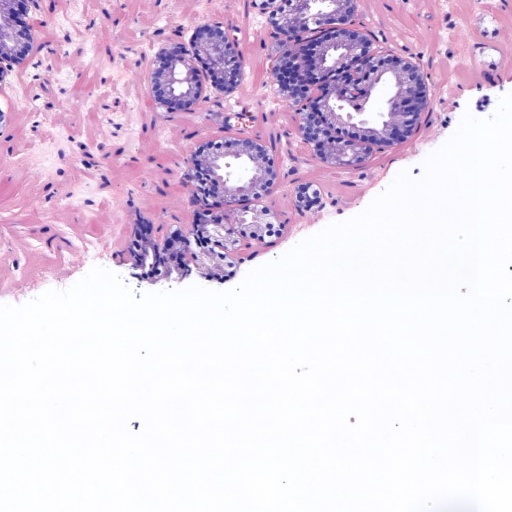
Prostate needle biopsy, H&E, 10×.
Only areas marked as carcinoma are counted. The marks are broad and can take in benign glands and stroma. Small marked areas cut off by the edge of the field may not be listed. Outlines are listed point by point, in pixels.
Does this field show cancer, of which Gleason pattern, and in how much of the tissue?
Yes: adenocarcinoma, Gleason pattern 3.
Pattern 3 in about 55% of the tissue.
Pattern 3:
49,0 0,0 0,143 14,134 23,120 26,101 23,80 43,49
121,264 180,281 240,272 381,169 439,79 369,28 366,0 159,0 173,35 150,95 190,146 193,223 138,212